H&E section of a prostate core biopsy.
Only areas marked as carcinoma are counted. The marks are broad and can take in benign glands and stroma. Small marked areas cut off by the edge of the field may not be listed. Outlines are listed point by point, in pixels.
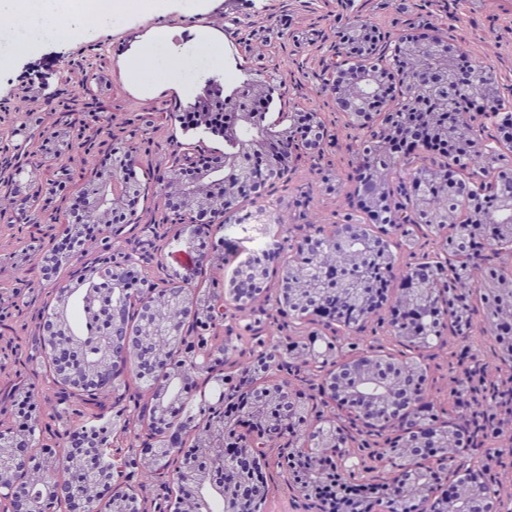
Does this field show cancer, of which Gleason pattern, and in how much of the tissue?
Yes: adenocarcinoma of the prostate, Gleason pattern 4.
Pattern 4 in nearly all of the tissue.
Pattern 4:
(511, 13) (329, 0) (228, 48) (258, 97) (214, 84) (156, 133) (107, 53) (76, 62) (0, 164) (0, 511) (511, 511)